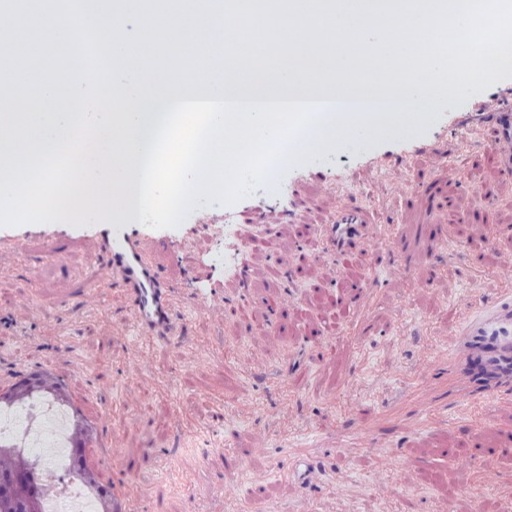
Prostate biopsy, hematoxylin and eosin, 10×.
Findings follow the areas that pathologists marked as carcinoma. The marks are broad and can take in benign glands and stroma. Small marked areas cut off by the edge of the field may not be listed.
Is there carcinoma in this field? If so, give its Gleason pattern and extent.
Yes: prostatic adenocarcinoma, Gleason pattern 3.
Pattern 3 in about 5% of the tissue.